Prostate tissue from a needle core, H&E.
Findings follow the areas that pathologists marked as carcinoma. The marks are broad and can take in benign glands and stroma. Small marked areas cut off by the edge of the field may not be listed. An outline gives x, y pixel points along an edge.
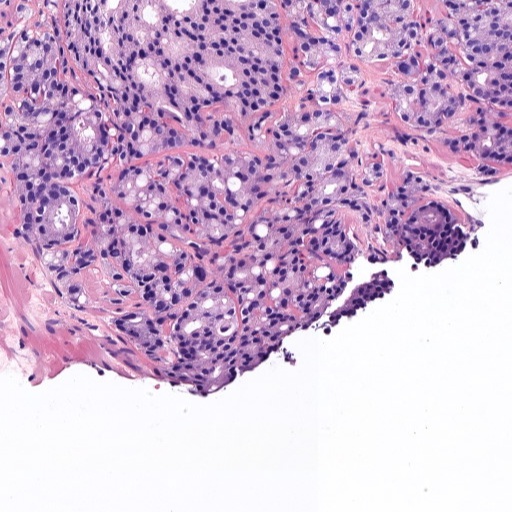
Diagnosis: adenocarcinoma of the prostate
Gleason pattern 4: about 85% of the tissue
There is a cribriform component.
Pattern 4:
20,242 47,253 71,245 73,187 113,155 128,170 206,150 214,129 204,117 218,103 236,105 241,123 266,111 287,60 274,0 0,0 20,30 0,38 0,168
511,0 287,0 290,87 265,140 135,169 87,214 107,337 166,388 223,388 400,261 463,182 511,168